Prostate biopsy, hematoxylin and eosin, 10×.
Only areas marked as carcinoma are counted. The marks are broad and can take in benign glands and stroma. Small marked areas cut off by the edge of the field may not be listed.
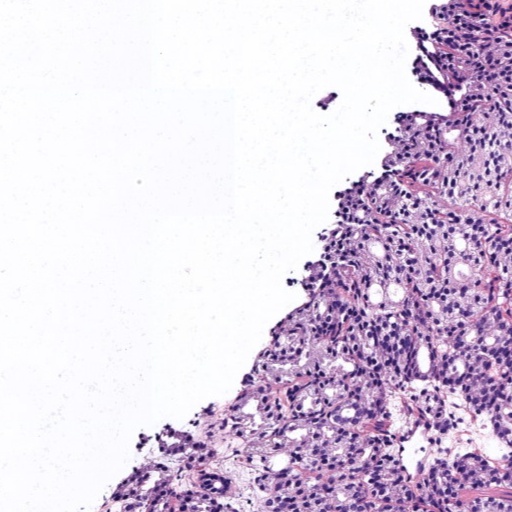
Adenocarcinoma, Gleason pattern 4 in about 85% of the tissue.
No cribriform glands.